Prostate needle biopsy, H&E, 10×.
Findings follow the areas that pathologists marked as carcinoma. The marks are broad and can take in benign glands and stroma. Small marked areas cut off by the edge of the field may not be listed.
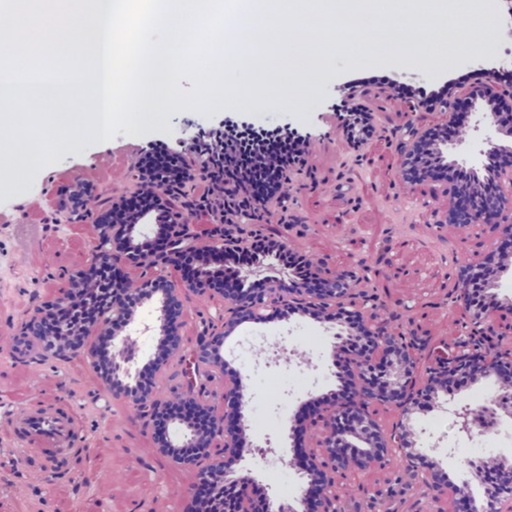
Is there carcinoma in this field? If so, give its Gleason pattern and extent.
No carcinoma. Benign prostate.